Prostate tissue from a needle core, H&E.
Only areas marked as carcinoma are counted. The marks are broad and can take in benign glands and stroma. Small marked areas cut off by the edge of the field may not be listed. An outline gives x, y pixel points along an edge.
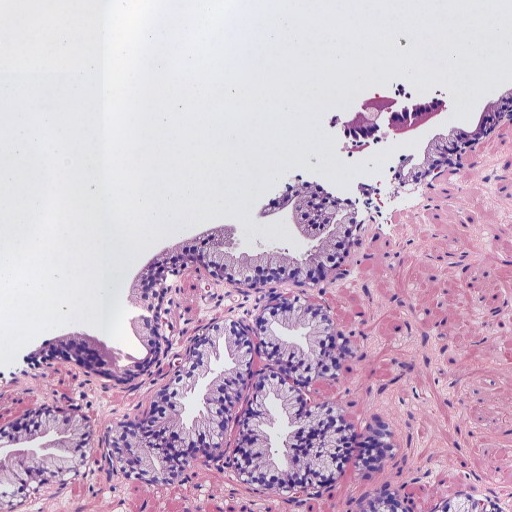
No carcinoma. Benign prostate.